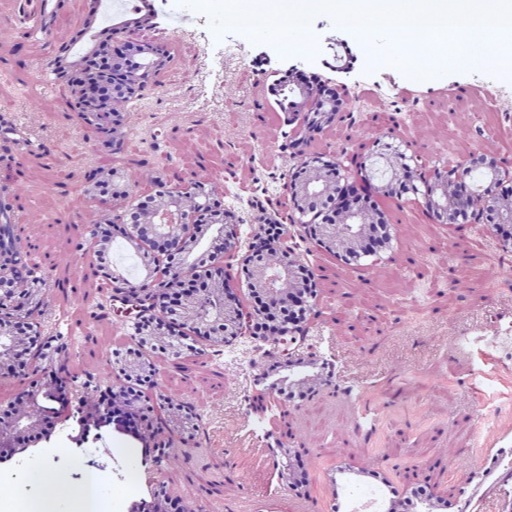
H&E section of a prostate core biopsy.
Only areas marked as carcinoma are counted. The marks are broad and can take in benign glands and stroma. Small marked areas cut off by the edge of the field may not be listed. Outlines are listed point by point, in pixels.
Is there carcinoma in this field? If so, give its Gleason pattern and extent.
Yes: prostatic adenocarcinoma, Gleason pattern 3.
Pattern 3 in about 35% of the tissue.
Pattern 3:
(511, 166) (487, 144) (447, 147) (387, 117) (359, 127) (320, 67) (272, 58) (262, 140) (222, 185) (135, 186) (112, 165) (87, 181) (90, 253) (117, 304) (99, 375) (195, 445) (221, 435) (240, 395) (287, 407) (331, 395) (344, 360) (302, 347) (337, 296) (445, 243) (511, 249)